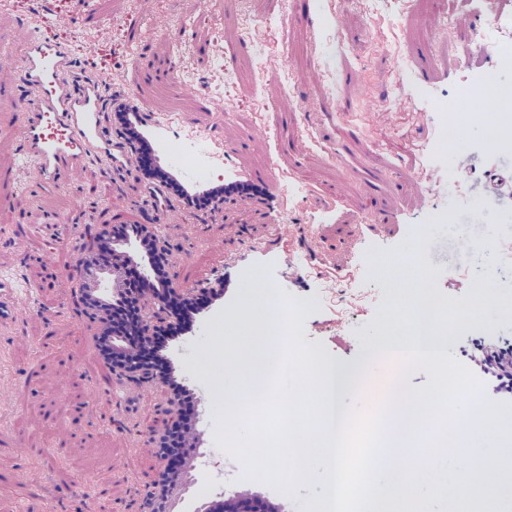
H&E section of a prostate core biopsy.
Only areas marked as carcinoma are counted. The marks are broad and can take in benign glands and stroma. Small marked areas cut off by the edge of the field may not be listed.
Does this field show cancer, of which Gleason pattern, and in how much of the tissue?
No carcinoma. Benign prostate.